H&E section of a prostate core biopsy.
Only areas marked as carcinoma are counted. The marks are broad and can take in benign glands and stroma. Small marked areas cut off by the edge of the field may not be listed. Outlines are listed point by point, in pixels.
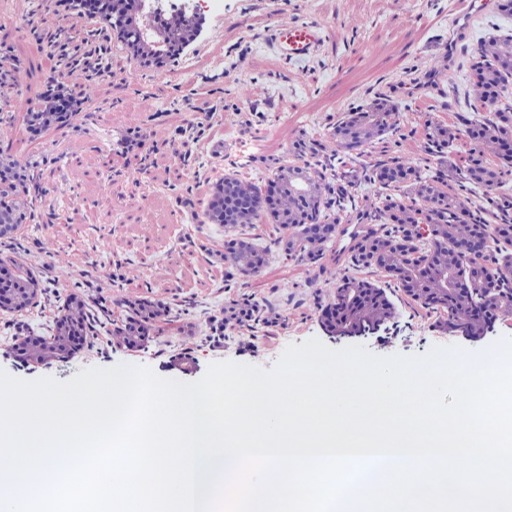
Adenocarcinoma of the prostate, Gleason pattern 4 in about 55% of the tissue.
Pattern 4:
(0, 141) (0, 316) (6, 316) (6, 334) (18, 341) (17, 345) (6, 345) (1, 358) (16, 369) (30, 372) (69, 359) (77, 362) (89, 334) (82, 297) (75, 290) (63, 295) (55, 306) (50, 330) (37, 328) (39, 307) (47, 288) (17, 253) (16, 242) (39, 214) (39, 183) (46, 184) (29, 159) (31, 173)
(203, 9) (196, 7) (187, 19) (180, 20) (160, 11) (159, 6) (144, 8) (146, 0) (70, 0) (113, 29) (121, 47) (118, 64) (94, 86) (80, 92) (56, 76) (58, 69) (43, 72) (35, 78) (28, 107) (16, 117) (16, 127) (31, 140) (53, 135) (34, 147) (44, 147) (70, 133) (79, 136) (88, 131) (88, 126) (105, 126) (105, 117) (83, 100) (132, 72) (174, 64) (191, 54) (208, 37)
(511, 36) (481, 37) (480, 56) (463, 60) (469, 90) (464, 108) (449, 103) (443, 85) (459, 57) (445, 34) (429, 32) (419, 44) (430, 62) (425, 75) (409, 83) (390, 77) (373, 100) (338, 114) (320, 136) (328, 147) (319, 147) (303, 124) (289, 133) (283, 153) (253, 147) (244, 153) (237, 179) (229, 176) (241, 146) (231, 137) (214, 139) (201, 157) (190, 158) (146, 124) (128, 130) (111, 125) (117, 134) (112, 161) (160, 174) (198, 235) (228, 253) (170, 232) (177, 247) (205, 260) (218, 288) (169, 306) (146, 295) (117, 298) (126, 314) (111, 325) (115, 348) (149, 356) (162, 344) (154, 331) (169, 326) (175, 350) (163, 366) (181, 375) (196, 367) (186, 355) (208, 346) (212, 359) (222, 342) (251, 354) (272, 350) (251, 322) (264, 315) (277, 336) (291, 326) (260, 292) (259, 279) (286, 265) (310, 271) (329, 265) (304, 287) (330, 342) (367, 339) (389, 328) (397, 311) (377, 294) (381, 279) (428, 318) (447, 317) (439, 339) (480, 343) (500, 328) (511, 331)